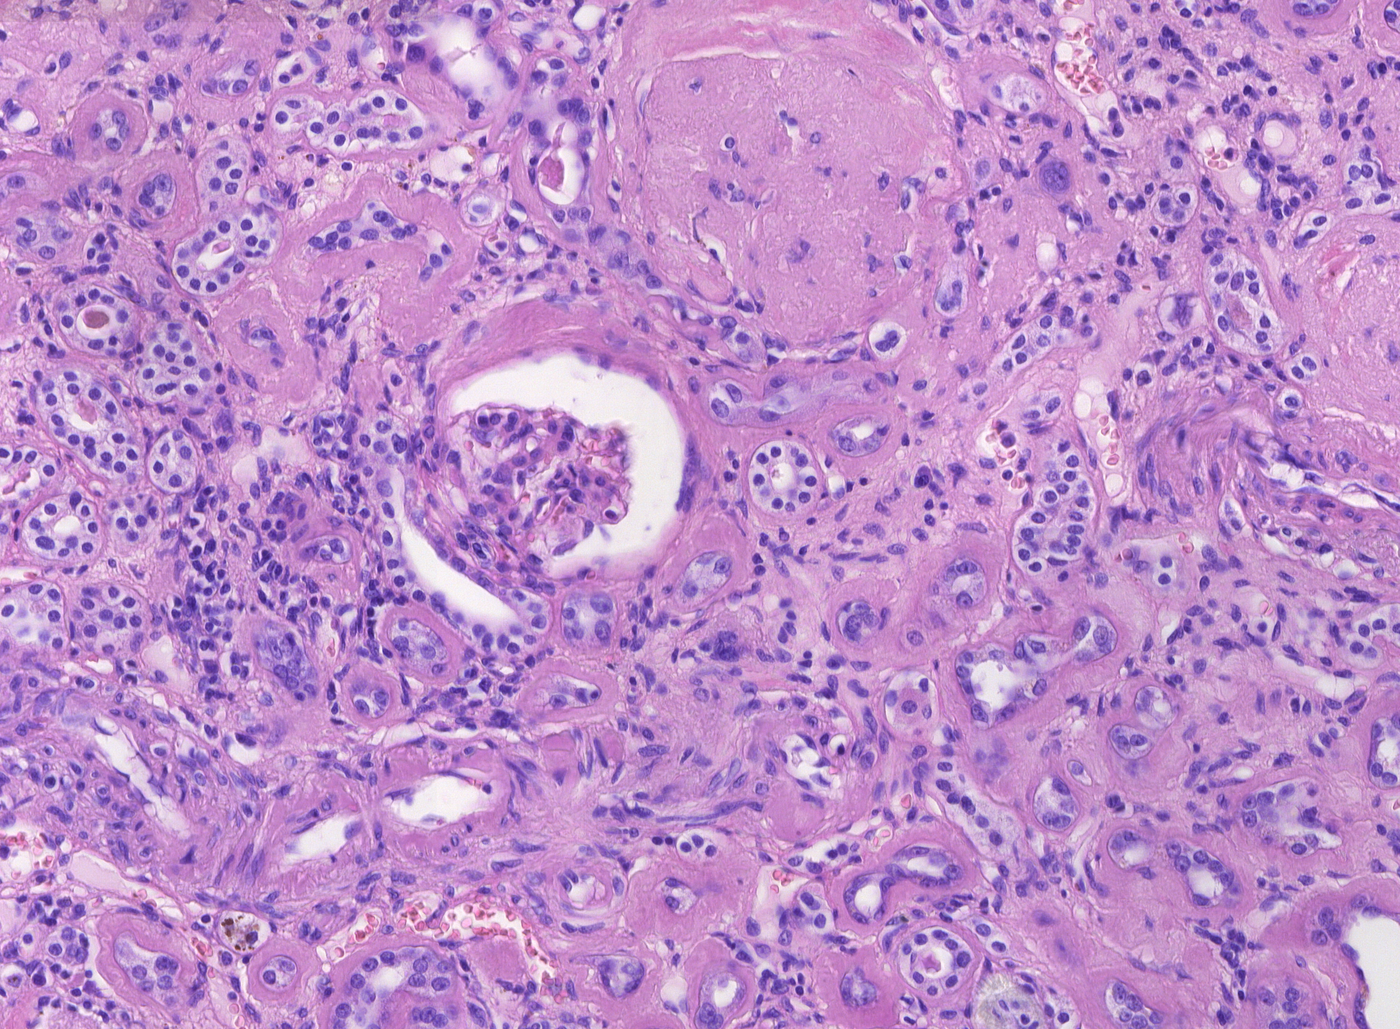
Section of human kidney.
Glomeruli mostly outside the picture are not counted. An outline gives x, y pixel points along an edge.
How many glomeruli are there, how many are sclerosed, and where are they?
3 glomeruli: 1 non-sclerosed and 2 sclerotic.
Sclerotic:
- 717,14 634,57 581,133 592,227 638,309 706,353 813,356 895,315 956,243 956,148 910,67 827,23
- 1399,213 1323,232 1267,307 1317,384 1397,407 (cut by the edge)
Non-sclerosed:
- 553,330 460,343 406,418 381,507 409,597 490,646 586,625 656,565 696,484 671,395 591,346 534,347